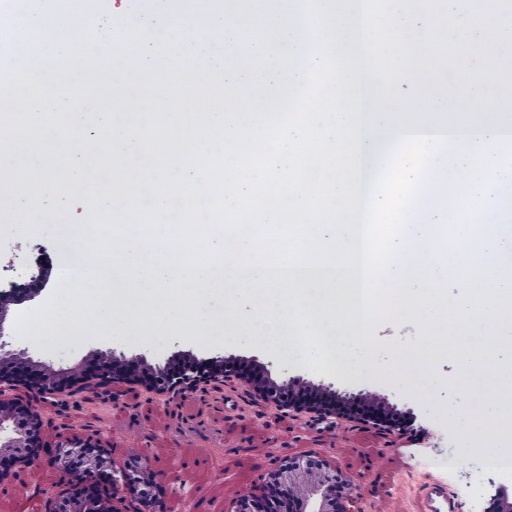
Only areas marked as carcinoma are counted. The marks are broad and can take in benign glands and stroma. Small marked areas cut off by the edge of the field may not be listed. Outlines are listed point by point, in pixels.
Prostate biopsy, hematoxylin and eosin, 10×.
Benign prostatic tissue; no carcinoma.